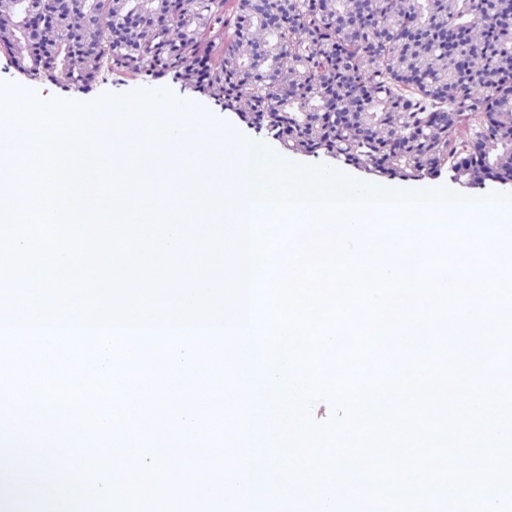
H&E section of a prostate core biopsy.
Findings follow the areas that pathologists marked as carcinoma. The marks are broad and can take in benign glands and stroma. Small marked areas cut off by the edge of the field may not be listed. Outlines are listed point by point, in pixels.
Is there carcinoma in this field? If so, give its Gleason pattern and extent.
Yes: adenocarcinoma, Gleason pattern 4.
Pattern 4 in nearly all of the tissue.
Cribriform pattern: absent.
Pattern 4:
(0, 0) (0, 76) (44, 97) (171, 82) (256, 135) (511, 187) (511, 0)